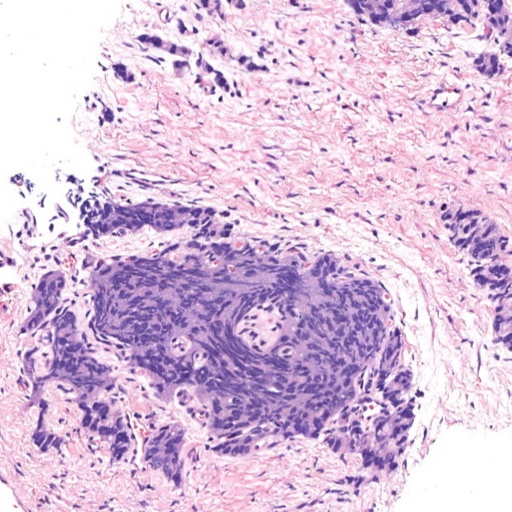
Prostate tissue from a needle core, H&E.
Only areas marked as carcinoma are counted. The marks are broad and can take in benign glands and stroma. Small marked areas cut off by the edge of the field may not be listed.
Adenocarcinoma, Gleason pattern 5 in about 40% of the tissue.